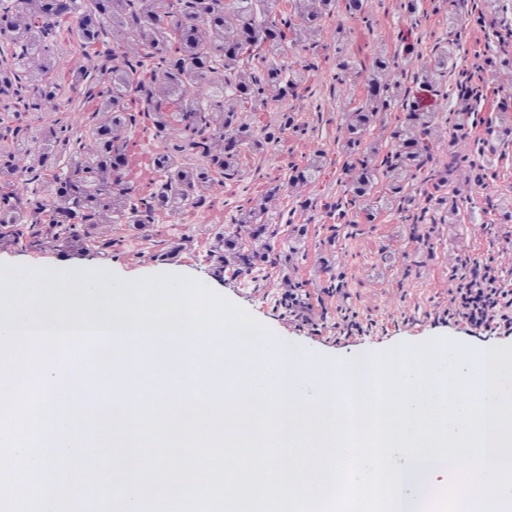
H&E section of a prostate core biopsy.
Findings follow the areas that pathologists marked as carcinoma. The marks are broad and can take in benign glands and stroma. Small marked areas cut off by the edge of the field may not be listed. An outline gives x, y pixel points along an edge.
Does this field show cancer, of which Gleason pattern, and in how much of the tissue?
Yes: prostatic adenocarcinoma, Gleason pattern 5.
Pattern 5 in nearly all of the tissue.
Pattern 5:
0,0 0,244 151,253 286,333 511,342 511,0